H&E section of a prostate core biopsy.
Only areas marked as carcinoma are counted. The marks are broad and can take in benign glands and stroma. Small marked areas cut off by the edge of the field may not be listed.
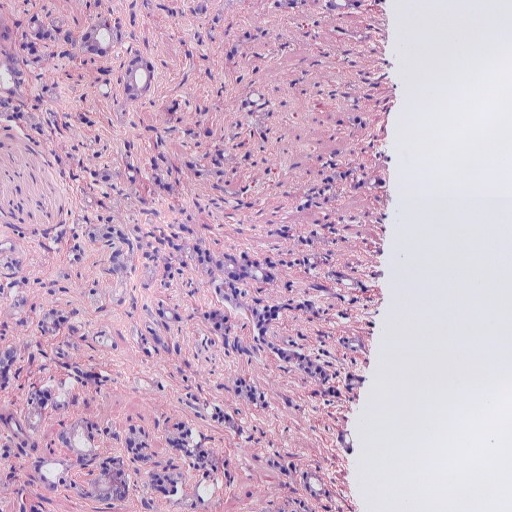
Prostatic adenocarcinoma, Gleason pattern 5 in about 80% of the tissue.